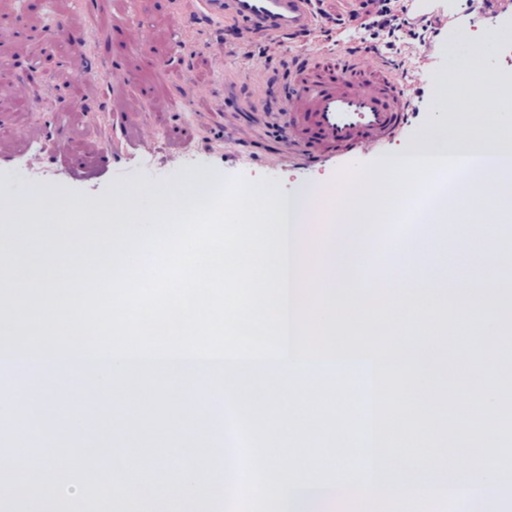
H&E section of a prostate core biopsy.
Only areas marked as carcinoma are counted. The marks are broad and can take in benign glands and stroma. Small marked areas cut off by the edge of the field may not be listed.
Benign prostatic tissue; no carcinoma.